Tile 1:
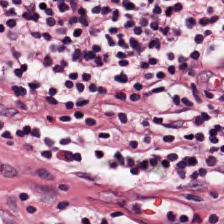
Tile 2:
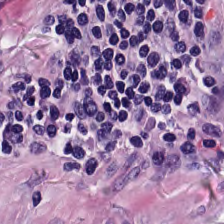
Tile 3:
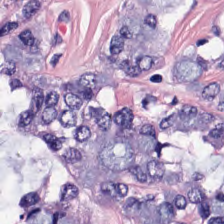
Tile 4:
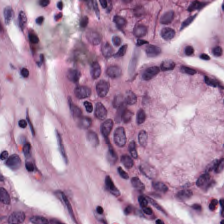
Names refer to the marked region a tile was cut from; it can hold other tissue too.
Gastric cancer specimens, H&E, small tiles scanned at 20×.
Tile 1: lymphocyte aggregate.
Tile 2: lymphocyte aggregate.
Tile 3: tumor epithelium.
Tile 4: normal gastric mucosa.